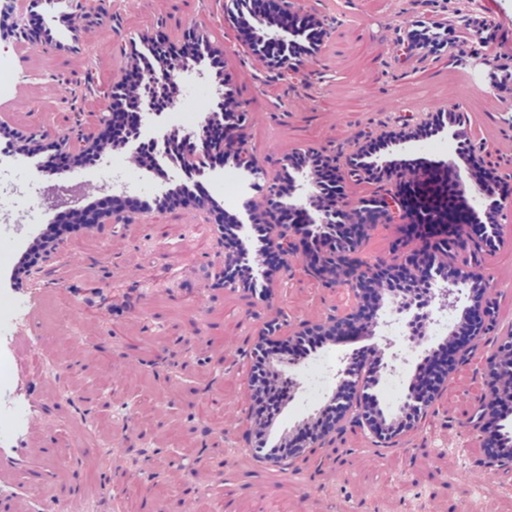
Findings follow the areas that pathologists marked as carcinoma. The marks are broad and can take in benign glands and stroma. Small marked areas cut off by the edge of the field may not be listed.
Prostate tissue from a needle core, H&E.
No carcinoma. Benign prostate.